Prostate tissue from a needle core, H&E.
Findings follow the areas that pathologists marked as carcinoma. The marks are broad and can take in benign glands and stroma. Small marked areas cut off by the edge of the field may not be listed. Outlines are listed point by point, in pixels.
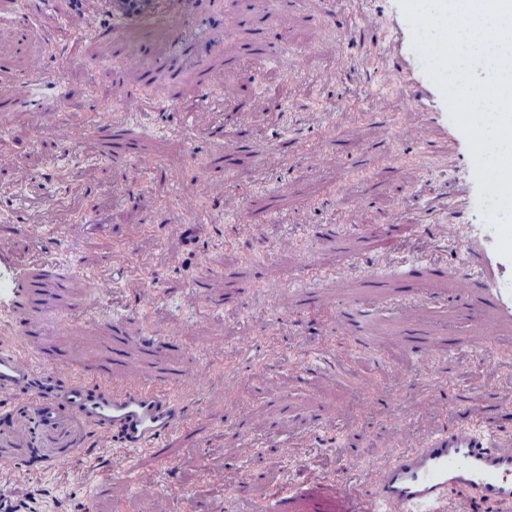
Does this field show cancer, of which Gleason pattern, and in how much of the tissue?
Yes: adenocarcinoma, Gleason pattern 4.
Pattern 4 in under 5% of the tissue.
Pattern 4:
72,3 94,11 114,14 122,19 131,19 167,10 184,0 72,0